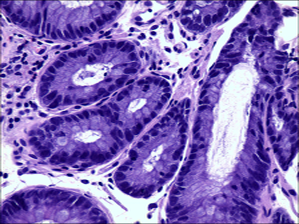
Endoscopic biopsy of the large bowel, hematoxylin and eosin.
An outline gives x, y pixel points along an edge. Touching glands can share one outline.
Epithelium:
(0, 9) (36, 33) (74, 38) (111, 22) (124, 0) (0, 0)
(0, 206) (0, 223) (106, 223) (82, 194) (55, 188) (20, 191)
(171, 88) (161, 76) (135, 81) (97, 109) (51, 118) (30, 132) (29, 143) (52, 164) (87, 167) (111, 158) (155, 116)
(133, 46) (125, 42) (93, 43) (63, 55) (41, 77) (39, 95) (48, 107) (90, 102) (110, 94) (135, 72)
(188, 98) (171, 108) (130, 150) (114, 173) (121, 190) (134, 197) (147, 197) (172, 177) (186, 140)
(273, 0) (257, 1) (205, 74) (190, 158) (169, 194) (172, 223) (254, 223) (269, 167) (262, 109) (276, 85) (270, 142) (283, 169) (298, 152) (298, 71) (289, 75) (287, 53) (273, 46) (281, 18)
(181, 21) (190, 29) (202, 31) (211, 22) (232, 16) (243, 0) (186, 0)
Impression: low-grade intraepithelial neoplasia.